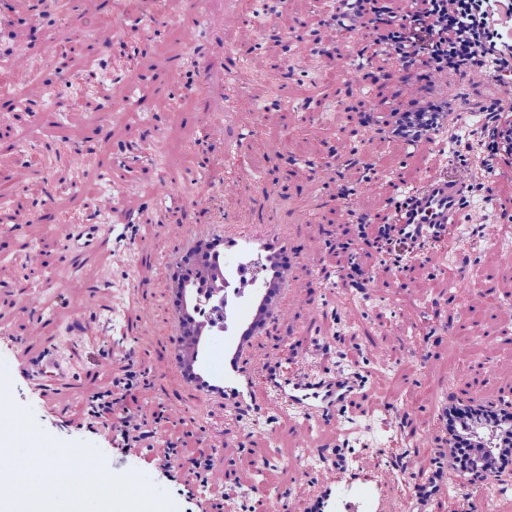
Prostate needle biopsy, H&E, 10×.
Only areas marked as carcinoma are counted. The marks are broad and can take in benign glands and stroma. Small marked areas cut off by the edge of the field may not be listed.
No carcinoma. Benign prostate.